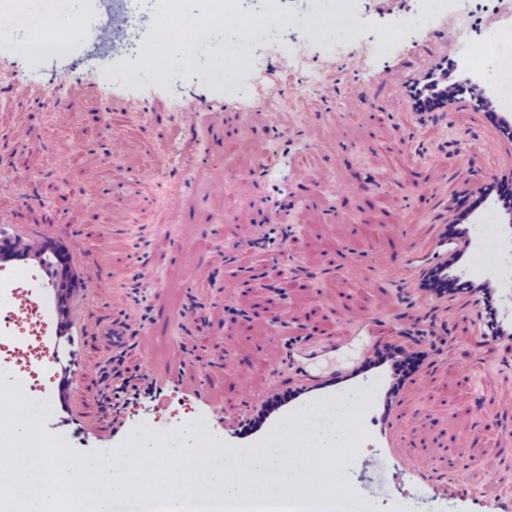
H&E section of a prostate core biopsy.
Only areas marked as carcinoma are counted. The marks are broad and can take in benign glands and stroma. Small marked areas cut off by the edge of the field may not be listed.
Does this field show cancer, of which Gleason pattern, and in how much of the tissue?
No carcinoma. Benign prostate.